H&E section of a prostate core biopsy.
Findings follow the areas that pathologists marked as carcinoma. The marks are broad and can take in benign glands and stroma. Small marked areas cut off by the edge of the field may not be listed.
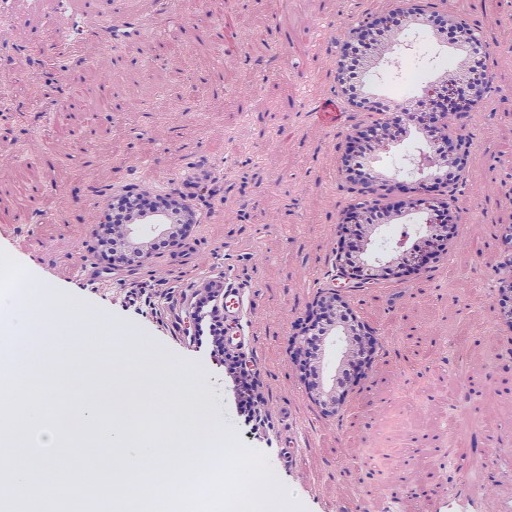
Benign prostatic tissue; no carcinoma.